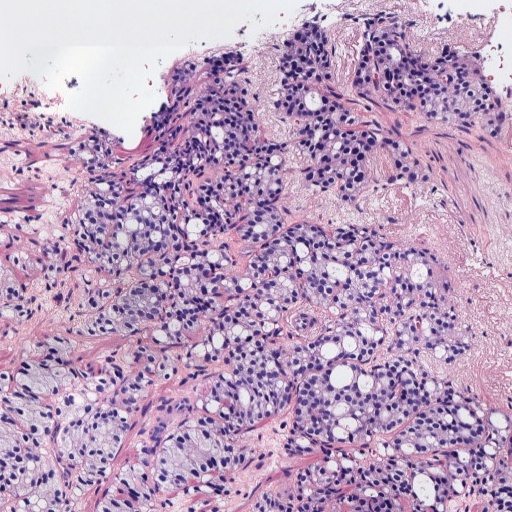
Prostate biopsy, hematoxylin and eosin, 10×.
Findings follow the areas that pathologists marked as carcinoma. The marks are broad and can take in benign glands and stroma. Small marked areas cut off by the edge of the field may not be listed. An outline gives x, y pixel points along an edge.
Adenocarcinoma, Gleason pattern 4 in about 85% of the tissue.
Pattern 4:
477,51 318,17 298,49 188,61 150,160 0,125 0,511 511,511 511,402 452,382 486,352 474,318 341,201 432,184 416,123 509,155